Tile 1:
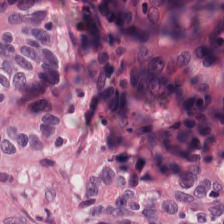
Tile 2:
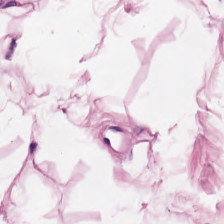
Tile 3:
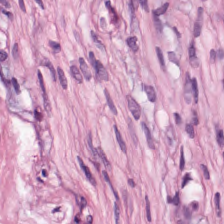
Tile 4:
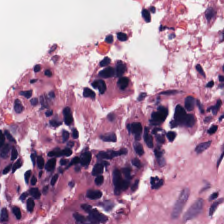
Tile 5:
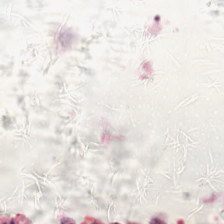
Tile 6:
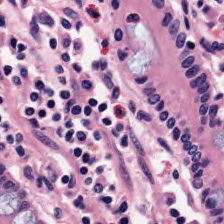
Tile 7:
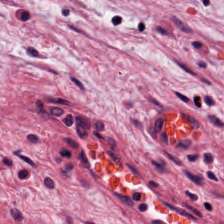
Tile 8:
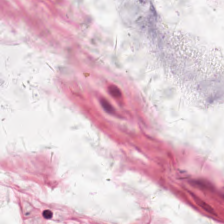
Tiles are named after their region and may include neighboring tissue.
Gastric cancer specimens, H&E, small tiles scanned at 20×.
Tile 1: tumor epithelium.
Tile 2: adipose tissue.
Tile 3: stroma.
Tile 4: tumor epithelium.
Tile 5: mucus.
Tile 6: normal mucosa.
Tile 7: stroma.
Tile 8: mucus.